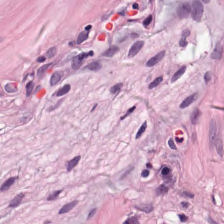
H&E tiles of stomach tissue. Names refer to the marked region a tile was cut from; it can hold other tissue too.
Tissue class: stroma.